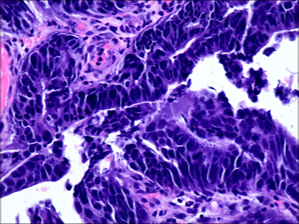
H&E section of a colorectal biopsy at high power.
Impression: adenocarcinoma.